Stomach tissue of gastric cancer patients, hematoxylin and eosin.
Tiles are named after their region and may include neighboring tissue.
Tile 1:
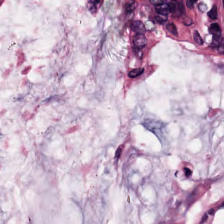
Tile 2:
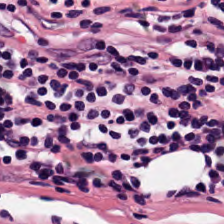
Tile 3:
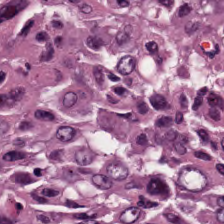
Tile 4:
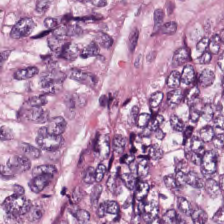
Tile 1: mucus.
Tile 2: lymphocyte aggregate.
Tile 3: tumor epithelium.
Tile 4: tumor epithelium.